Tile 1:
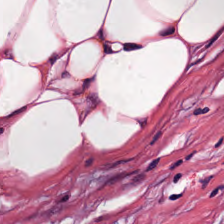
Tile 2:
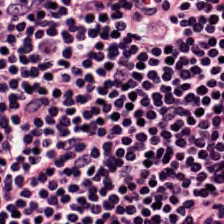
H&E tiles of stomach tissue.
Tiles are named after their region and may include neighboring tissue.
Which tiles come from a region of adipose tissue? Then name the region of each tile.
Tile 1.
Tile 1: adipose tissue.
Tile 2: lymphocyte aggregate.